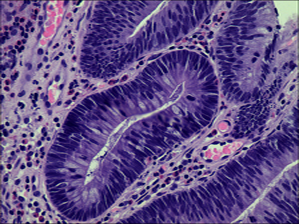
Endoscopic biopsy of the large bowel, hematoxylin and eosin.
Impression: low-grade dysplasia (intraepithelial neoplasia).